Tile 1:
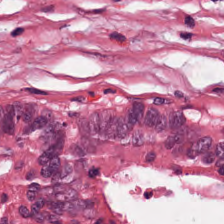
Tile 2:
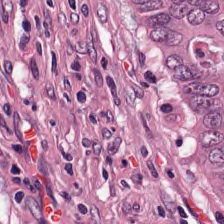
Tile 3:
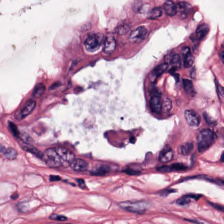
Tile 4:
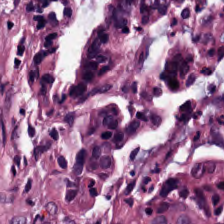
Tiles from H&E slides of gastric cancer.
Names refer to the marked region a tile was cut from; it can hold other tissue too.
Tile 1: tumor epithelium.
Tile 2: stroma.
Tile 3: tumor epithelium.
Tile 4: tumor epithelium.